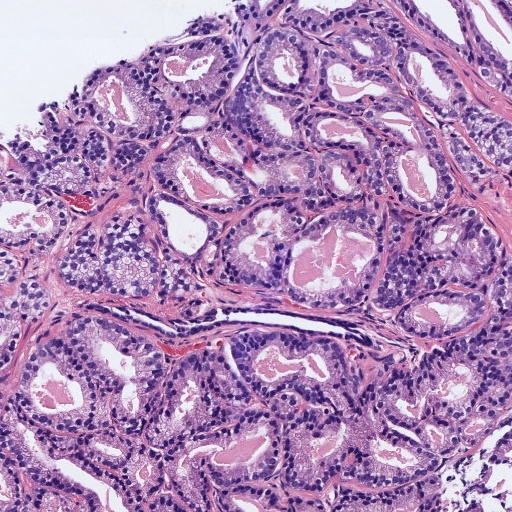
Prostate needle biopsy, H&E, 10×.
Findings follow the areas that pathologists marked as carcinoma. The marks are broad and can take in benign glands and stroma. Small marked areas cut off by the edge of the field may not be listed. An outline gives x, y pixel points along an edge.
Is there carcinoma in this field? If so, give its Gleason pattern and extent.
Yes: adenocarcinoma of the prostate, Gleason pattern 3.
Pattern 3 in nearly all of the tissue.
Pattern 3:
0,128 0,511 511,511 511,0 444,0 453,28 421,0 228,0